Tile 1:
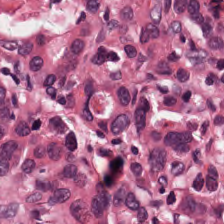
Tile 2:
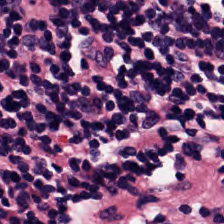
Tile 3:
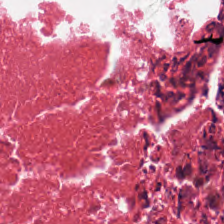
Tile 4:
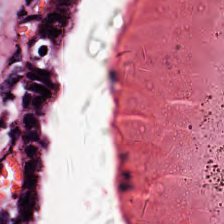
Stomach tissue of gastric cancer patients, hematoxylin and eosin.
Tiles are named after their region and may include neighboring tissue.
Tile 1: tumor epithelium.
Tile 2: lymphocyte aggregate.
Tile 3: debris.
Tile 4: debris.